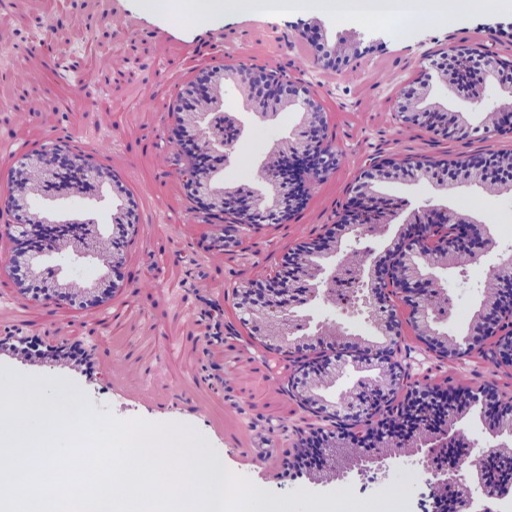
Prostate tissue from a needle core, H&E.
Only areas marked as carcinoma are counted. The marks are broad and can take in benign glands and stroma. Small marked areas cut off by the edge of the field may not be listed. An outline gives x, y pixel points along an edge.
Benign prostatic tissue; no carcinoma.